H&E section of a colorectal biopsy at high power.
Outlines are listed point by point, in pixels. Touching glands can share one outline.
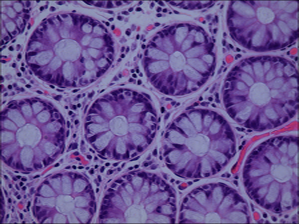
Glands:
29,0 0,0 0,44 6,43 23,30 24,23 29,17
39,98 12,100 0,111 0,159 13,168 30,170 52,161 52,154 63,146 64,120 50,102
46,19 34,30 26,50 27,63 38,77 60,87 80,86 95,80 110,65 111,40 100,22 76,13
90,183 82,175 72,172 47,177 35,193 35,213 39,223 90,223 95,210
83,0 88,4 102,7 120,6 127,4 131,1 131,0
119,89 107,93 92,104 84,128 91,145 100,154 108,158 129,159 143,150 152,139 156,117 144,96
172,193 154,174 124,175 106,191 99,223 173,223
202,28 190,24 166,26 146,47 142,64 157,89 165,94 184,94 206,80 214,55 212,43
214,111 187,110 174,119 166,134 164,155 166,164 175,174 182,177 208,176 219,170 234,154 232,131
167,0 173,5 187,9 197,9 206,6 209,7 216,0
181,204 179,223 248,223 242,198 223,183 196,188
284,58 251,57 228,73 224,104 233,119 251,129 262,130 281,124 298,110 298,71
231,0 227,23 232,38 241,45 265,51 283,47 298,37 298,0
298,137 270,138 255,147 245,162 246,191 262,207 274,212 298,205
The tissue shows bland colorectal crypts without dysplasia.